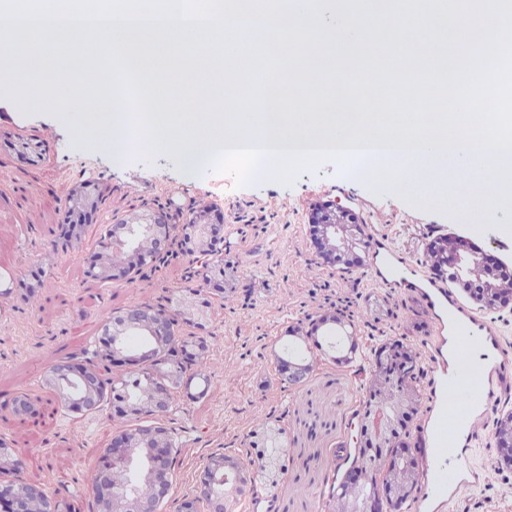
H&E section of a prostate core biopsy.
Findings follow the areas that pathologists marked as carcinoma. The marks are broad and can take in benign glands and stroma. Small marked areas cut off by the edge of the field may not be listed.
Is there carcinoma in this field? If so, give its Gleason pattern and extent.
Yes: adenocarcinoma, Gleason pattern 3.
Pattern 3 in about 80% of the tissue.